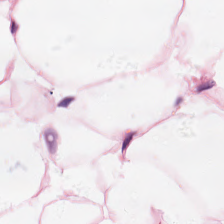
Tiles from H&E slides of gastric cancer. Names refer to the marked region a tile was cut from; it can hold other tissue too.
Adipose tissue.